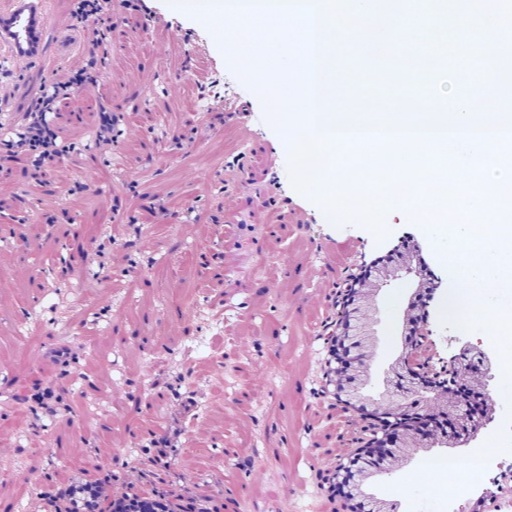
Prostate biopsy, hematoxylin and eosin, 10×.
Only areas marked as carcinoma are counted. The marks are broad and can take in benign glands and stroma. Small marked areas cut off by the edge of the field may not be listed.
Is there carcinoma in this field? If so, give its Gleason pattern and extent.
No carcinoma. Benign prostate.